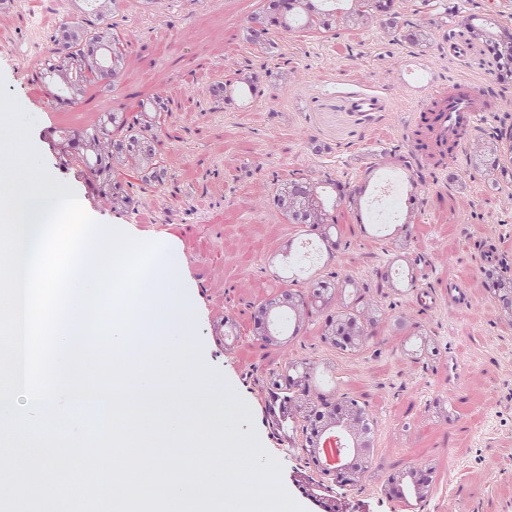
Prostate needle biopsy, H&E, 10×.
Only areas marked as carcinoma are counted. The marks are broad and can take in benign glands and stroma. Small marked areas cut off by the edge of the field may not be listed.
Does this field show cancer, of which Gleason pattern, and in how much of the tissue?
Yes: adenocarcinoma of the prostate, Gleason pattern 4.
Pattern 4 in about 55% of the tissue.